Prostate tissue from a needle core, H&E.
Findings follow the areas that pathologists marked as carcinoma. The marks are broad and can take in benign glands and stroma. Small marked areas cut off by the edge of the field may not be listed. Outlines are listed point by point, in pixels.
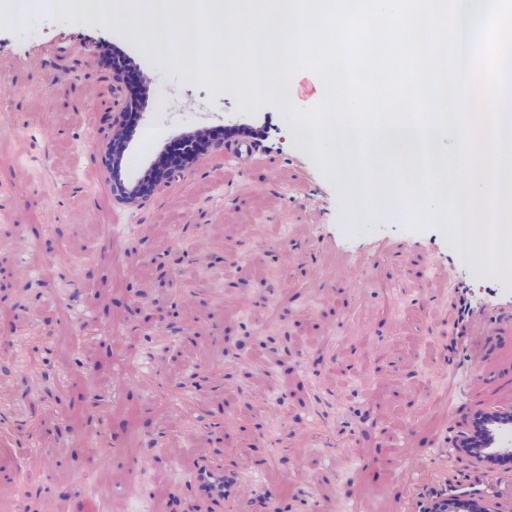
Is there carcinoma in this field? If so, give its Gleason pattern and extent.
Benign prostatic tissue; no carcinoma.